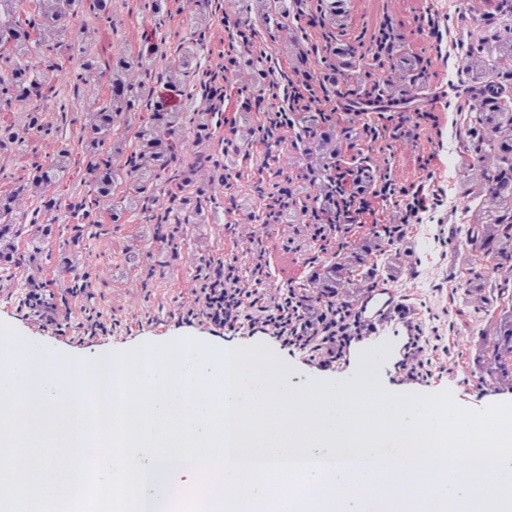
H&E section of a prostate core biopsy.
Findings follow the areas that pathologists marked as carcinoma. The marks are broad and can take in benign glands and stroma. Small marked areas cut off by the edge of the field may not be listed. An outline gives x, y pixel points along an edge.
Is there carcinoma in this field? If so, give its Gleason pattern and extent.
Yes: adenocarcinoma of the prostate, Gleason pattern 5.
Pattern 5 in nearly all of the tissue.
Pattern 5:
(0, 0) (0, 317) (288, 342) (384, 315) (421, 388) (510, 396) (511, 0)